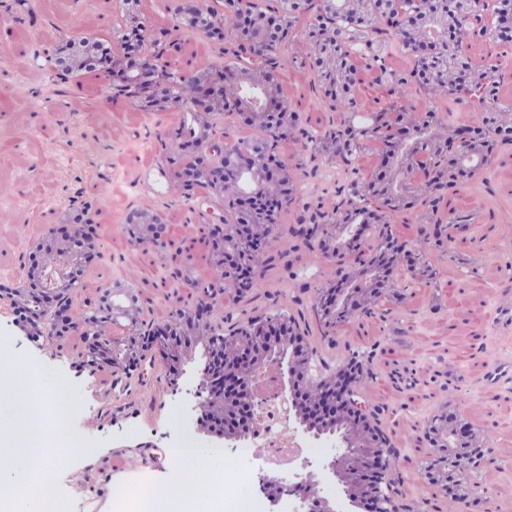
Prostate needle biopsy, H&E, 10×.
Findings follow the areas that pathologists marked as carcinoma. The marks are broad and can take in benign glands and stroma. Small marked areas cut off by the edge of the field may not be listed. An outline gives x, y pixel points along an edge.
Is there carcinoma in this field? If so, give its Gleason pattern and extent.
Yes: adenocarcinoma, Gleason pattern 4.
Pattern 4 in about 75% of the tissue.
Cribriform pattern: absent.
Pattern 4:
38,49 39,74 55,90 95,78 110,108 178,115 143,178 156,206 136,205 120,221 138,251 153,251 153,272 95,285 95,269 126,256 106,244 74,177 22,275 0,281 0,320 15,336 118,391 112,398 154,361 167,391 205,347 212,373 199,416 218,439 259,434 275,389 264,367 287,340 290,415 306,432 339,433 340,478 355,505 487,510 490,491 470,466 499,478 503,455 457,395 508,383 511,363 472,373 443,358 421,365 398,311 419,299 426,312 441,309 437,260 502,277 474,360 511,327 511,256 486,261 453,247 487,210 453,218 446,204 469,184 490,205 502,197 492,162 511,146 511,0 194,0 157,12 148,34 146,0 115,0 106,37 69,35